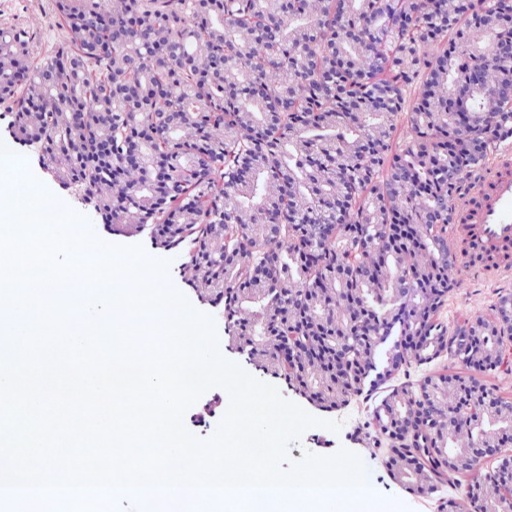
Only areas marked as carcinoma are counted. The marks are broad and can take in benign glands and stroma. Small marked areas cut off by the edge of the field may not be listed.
Prostate tissue from a needle core, H&E.
Adenocarcinoma of the prostate, Gleason pattern 4 in nearly all of the tissue.
No cribriform glands.